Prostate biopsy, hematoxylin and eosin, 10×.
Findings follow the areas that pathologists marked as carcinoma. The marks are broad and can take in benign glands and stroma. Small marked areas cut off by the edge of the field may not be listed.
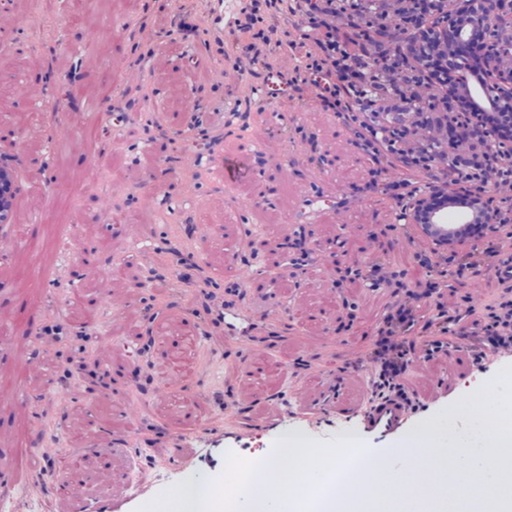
No carcinoma. Benign prostate.